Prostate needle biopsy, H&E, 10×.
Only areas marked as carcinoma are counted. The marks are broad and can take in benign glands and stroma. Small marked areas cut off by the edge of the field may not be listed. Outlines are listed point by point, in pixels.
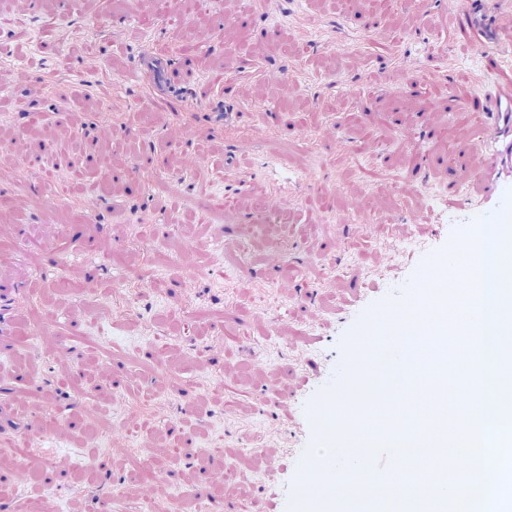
Benign prostatic tissue; no carcinoma.